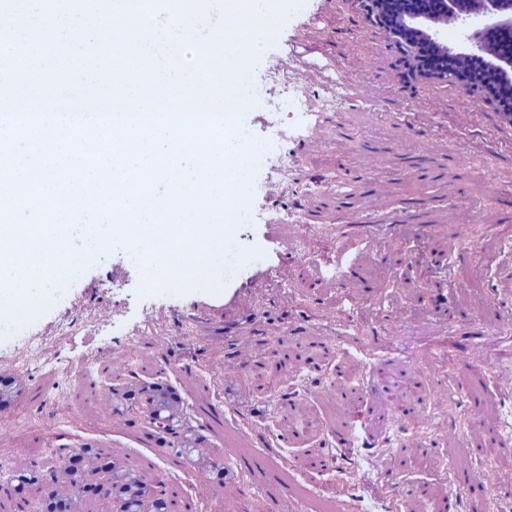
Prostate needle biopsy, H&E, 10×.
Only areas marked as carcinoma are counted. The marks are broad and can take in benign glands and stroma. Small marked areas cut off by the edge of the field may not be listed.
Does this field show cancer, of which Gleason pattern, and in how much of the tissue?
Yes: adenocarcinoma, Gleason pattern 4.
Pattern 4 in about 15% of the tissue.